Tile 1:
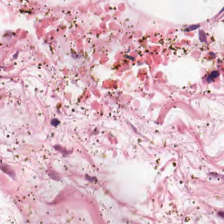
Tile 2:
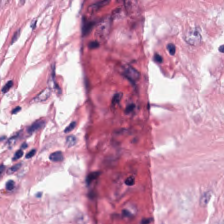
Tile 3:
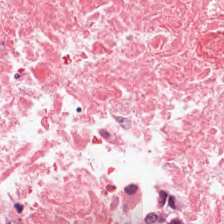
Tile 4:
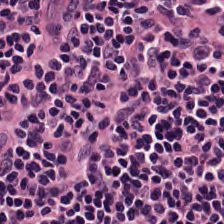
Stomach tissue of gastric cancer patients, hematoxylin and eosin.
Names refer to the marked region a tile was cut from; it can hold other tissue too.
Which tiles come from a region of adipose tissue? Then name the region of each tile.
None of them.
Tile 1: debris.
Tile 2: smooth muscle.
Tile 3: debris.
Tile 4: lymphocyte aggregate.